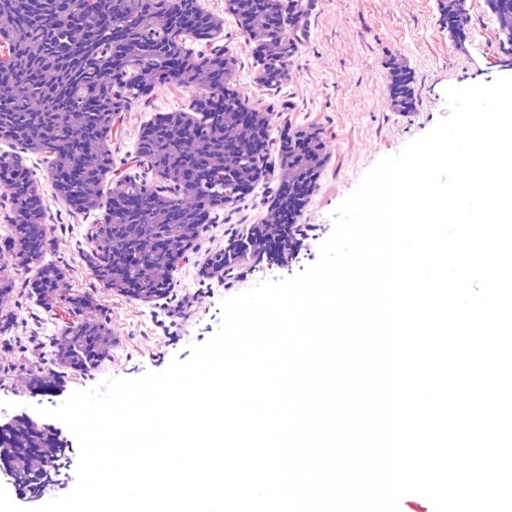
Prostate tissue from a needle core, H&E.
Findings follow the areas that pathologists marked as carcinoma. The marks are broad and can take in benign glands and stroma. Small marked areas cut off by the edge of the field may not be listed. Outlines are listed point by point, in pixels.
Adenocarcinoma, Gleason pattern 5 in about 70% of the tissue.
Pattern 5:
(0, 0) (0, 344) (26, 297) (60, 322) (49, 367) (90, 376) (121, 335) (83, 283) (151, 300) (196, 247) (207, 283) (300, 244) (336, 137) (316, 118) (273, 134) (249, 99) (285, 85) (324, 0)
(384, 44) (384, 49) (381, 55) (381, 65) (388, 73) (391, 79) (391, 86) (394, 91) (390, 109) (392, 116) (398, 120) (404, 120) (408, 117) (422, 115) (415, 103) (413, 90) (413, 66) (411, 61) (409, 61) (403, 53)